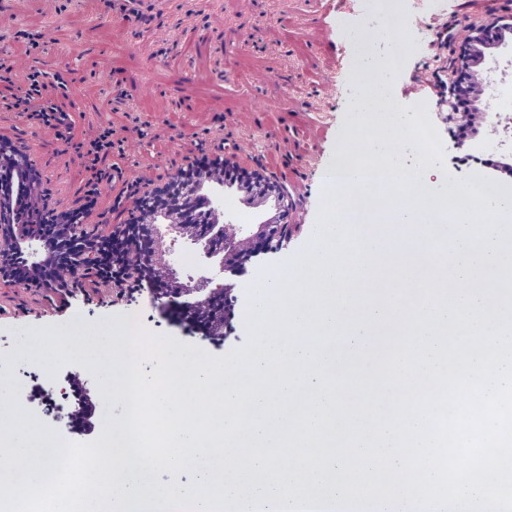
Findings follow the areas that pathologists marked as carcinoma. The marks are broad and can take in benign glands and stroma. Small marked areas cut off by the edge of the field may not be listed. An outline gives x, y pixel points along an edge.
Prostate tissue from a needle core, H&E.
Benign prostatic tissue; no carcinoma.